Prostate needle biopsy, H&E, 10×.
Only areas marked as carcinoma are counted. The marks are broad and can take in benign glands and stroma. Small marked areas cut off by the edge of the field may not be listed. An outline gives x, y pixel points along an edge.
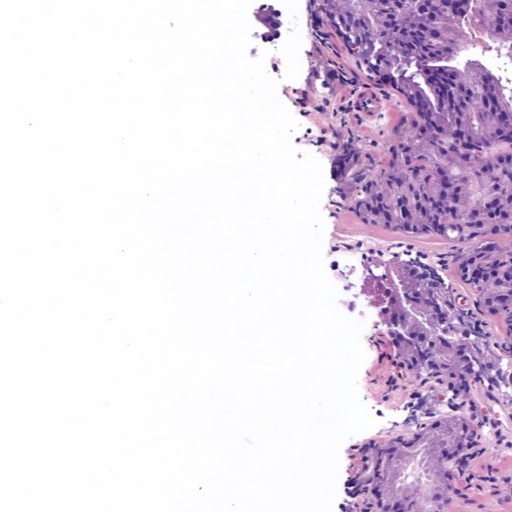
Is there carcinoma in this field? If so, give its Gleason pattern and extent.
Yes: prostatic adenocarcinoma, Gleason pattern 4.
Pattern 4 in about 60% of the tissue.
Pattern 4:
391,122 332,184 373,305 379,383 407,415 366,464 354,511 511,511 511,153